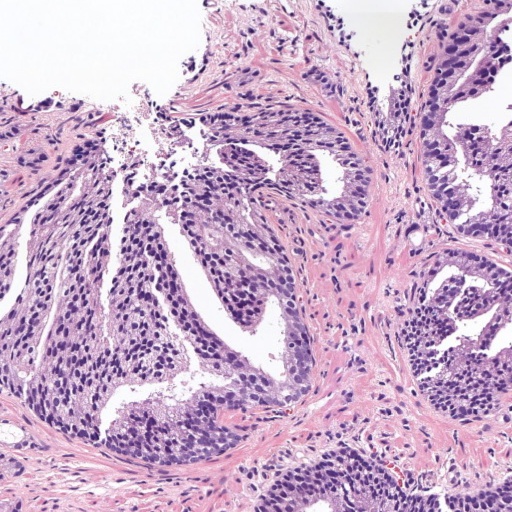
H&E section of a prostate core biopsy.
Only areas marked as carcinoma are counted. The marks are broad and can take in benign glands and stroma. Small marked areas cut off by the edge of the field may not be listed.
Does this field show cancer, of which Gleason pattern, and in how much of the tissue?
Yes: adenocarcinoma, Gleason pattern 4.
Pattern 4 in under 5% of the tissue.